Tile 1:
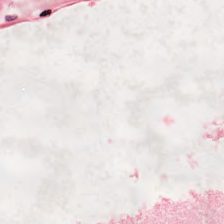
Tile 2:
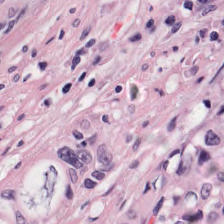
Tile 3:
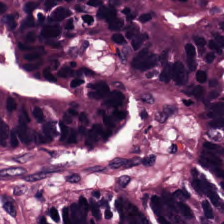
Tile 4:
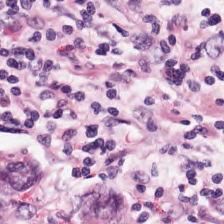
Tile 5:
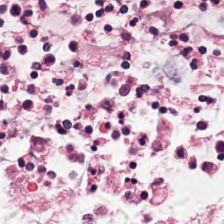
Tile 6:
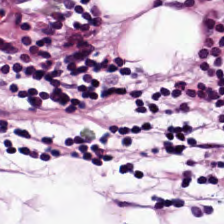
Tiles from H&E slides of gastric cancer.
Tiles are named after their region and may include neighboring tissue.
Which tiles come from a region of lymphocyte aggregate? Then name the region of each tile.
Tiles 4 and 6.
Tile 1: mucin.
Tile 2: stroma.
Tile 3: tumor epithelium.
Tile 4: lymphocyte aggregate.
Tile 5: debris.
Tile 6: lymphocyte aggregate.